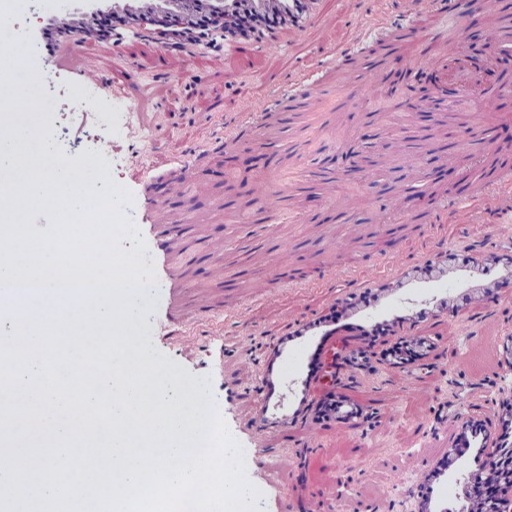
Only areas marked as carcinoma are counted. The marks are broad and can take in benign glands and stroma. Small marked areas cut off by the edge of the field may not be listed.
Prostate tissue from a needle core, H&E.
No carcinoma. Benign prostate.